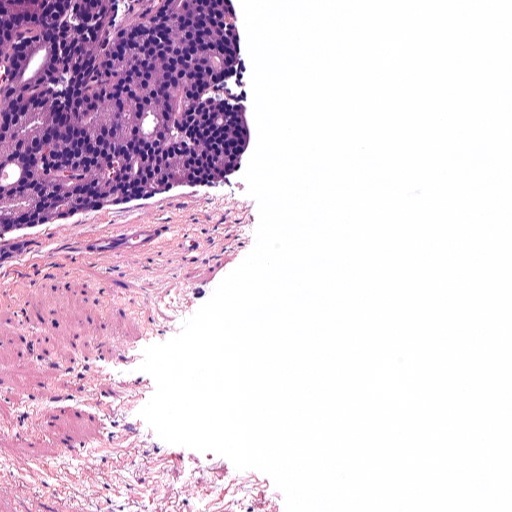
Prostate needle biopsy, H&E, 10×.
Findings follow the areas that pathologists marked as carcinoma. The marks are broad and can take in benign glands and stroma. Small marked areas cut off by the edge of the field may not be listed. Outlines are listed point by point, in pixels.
Diagnosis: prostatic adenocarcinoma
Gleason pattern 4: about 45% of the tissue
Cribriform glands are present.
Pattern 4:
0,0 0,235 203,188 242,167 250,134 235,1